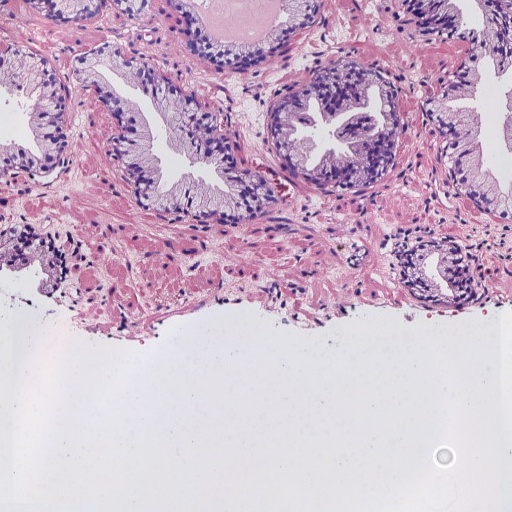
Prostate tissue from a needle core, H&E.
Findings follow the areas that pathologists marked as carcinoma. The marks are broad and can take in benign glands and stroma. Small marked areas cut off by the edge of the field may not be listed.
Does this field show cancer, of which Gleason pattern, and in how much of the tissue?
Benign prostatic tissue; no carcinoma.